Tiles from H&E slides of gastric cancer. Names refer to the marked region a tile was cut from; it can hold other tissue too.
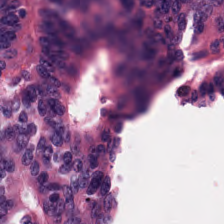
Tissue type: tumor epithelium.
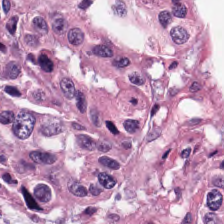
Tissue type: tumor epithelium.
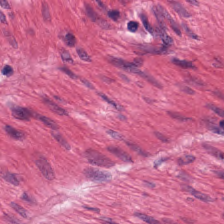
Tissue type: smooth muscle.
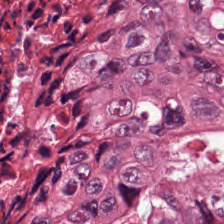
Tissue type: tumor epithelium.
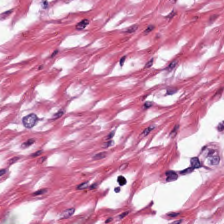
Tissue type: smooth muscle.
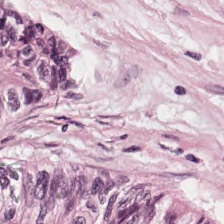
Tissue type: stroma.